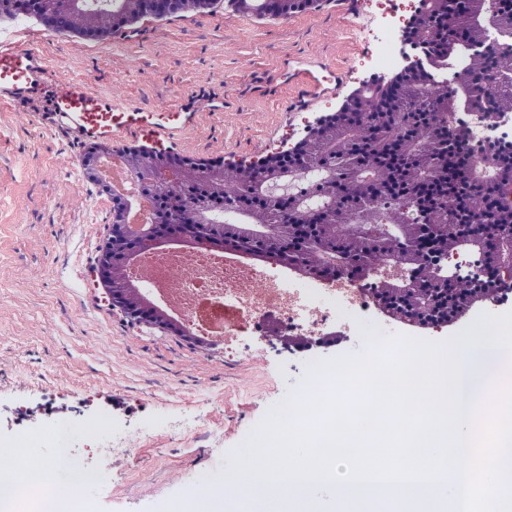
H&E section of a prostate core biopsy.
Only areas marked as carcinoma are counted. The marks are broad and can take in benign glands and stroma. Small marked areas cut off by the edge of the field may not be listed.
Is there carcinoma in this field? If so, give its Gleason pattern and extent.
Yes: adenocarcinoma, Gleason pattern 4.
Pattern 4 in about 50% of the tissue.
Cribriform glands are present.